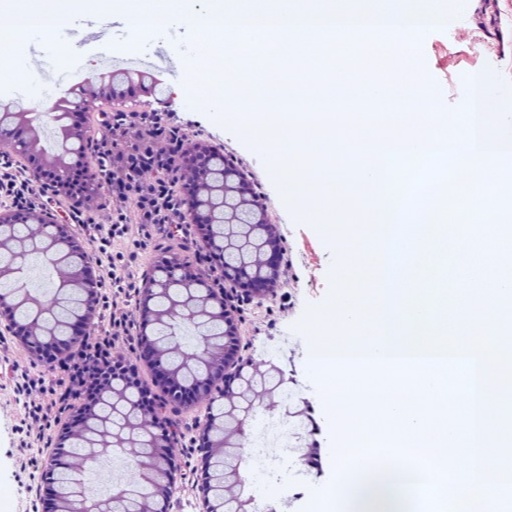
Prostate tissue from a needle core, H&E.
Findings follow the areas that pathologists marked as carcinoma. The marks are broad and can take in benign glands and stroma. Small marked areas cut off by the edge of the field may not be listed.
Benign prostatic tissue; no carcinoma.